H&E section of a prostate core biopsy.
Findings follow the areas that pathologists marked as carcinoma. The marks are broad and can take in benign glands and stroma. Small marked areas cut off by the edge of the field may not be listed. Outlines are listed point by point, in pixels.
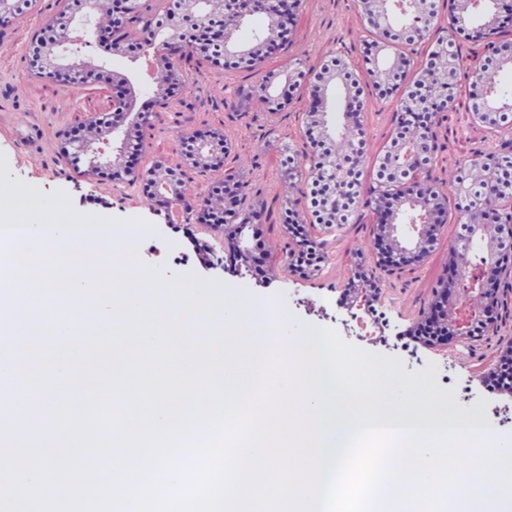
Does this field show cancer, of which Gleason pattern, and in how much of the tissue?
Yes: adenocarcinoma of the prostate, Gleason pattern 3.
Pattern 3 in about 75% of the tissue.
Pattern 3:
23,47 25,67 65,89 100,89 113,99 55,137 53,151 72,178 94,185 131,171 148,118 175,96 168,72 175,55 233,80 246,76 230,112 199,124 170,160 143,165 146,210 192,219 192,199 214,174 197,223 229,234 224,261 265,266 264,210 251,179 273,147 285,172 291,269 307,277 326,268 325,244 342,238 360,208 373,224 373,259 387,275 418,270 444,240 440,279 412,325 422,354 441,354 489,332 507,347 485,380 511,405 511,329 501,338 496,330 511,298 511,235 502,228 511,204 511,100 499,99 500,76 511,68 511,0 345,0 349,19 375,40 358,59 347,43 315,60 280,59 318,0 67,0